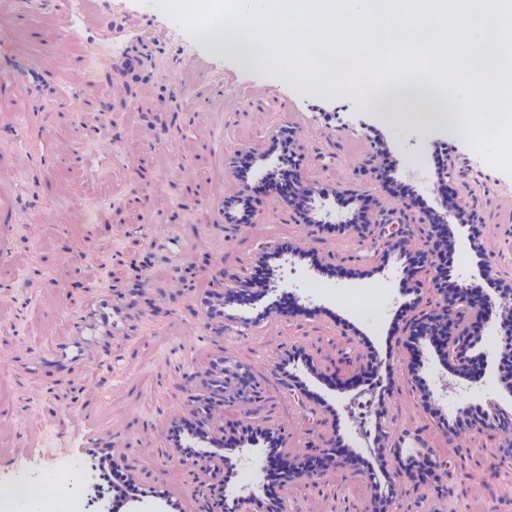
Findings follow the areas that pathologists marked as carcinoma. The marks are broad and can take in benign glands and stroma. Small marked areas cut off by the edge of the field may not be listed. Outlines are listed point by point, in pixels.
H&E section of a prostate core biopsy.
Benign prostatic tissue; no carcinoma.